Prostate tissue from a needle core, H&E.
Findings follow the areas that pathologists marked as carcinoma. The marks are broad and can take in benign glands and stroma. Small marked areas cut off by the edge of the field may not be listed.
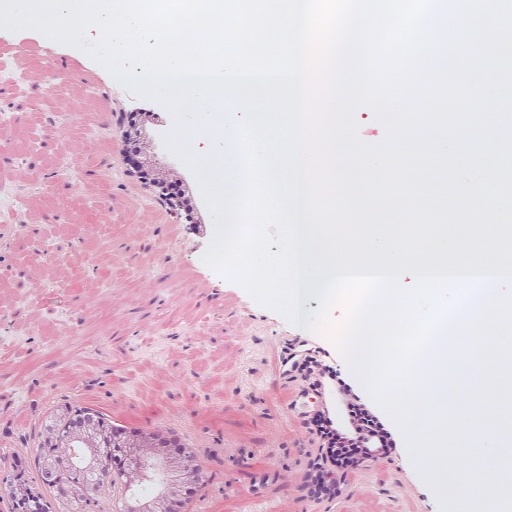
Adenocarcinoma of the prostate, Gleason pattern 4 in about 15% of the tissue.
Cribriform pattern: absent.